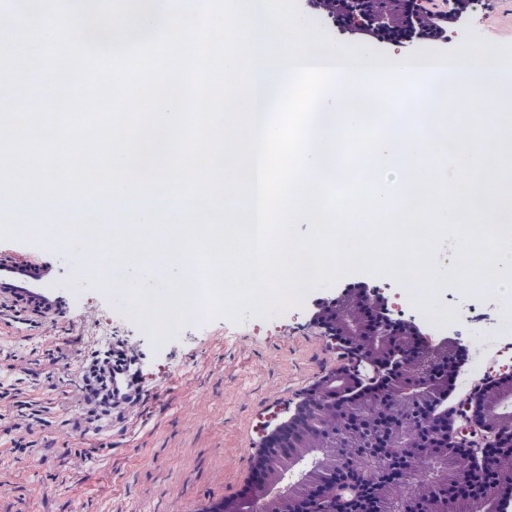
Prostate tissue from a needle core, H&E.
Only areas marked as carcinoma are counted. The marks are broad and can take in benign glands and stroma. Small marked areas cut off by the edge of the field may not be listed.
Adenocarcinoma of the prostate, Gleason pattern 4 in about 40% of the tissue.
There is a cribriform component.